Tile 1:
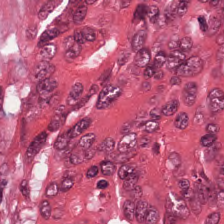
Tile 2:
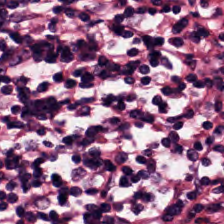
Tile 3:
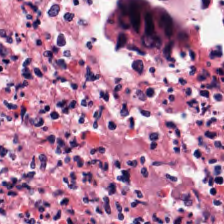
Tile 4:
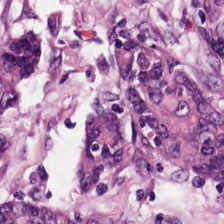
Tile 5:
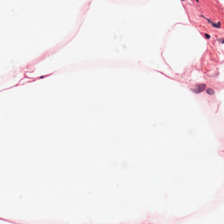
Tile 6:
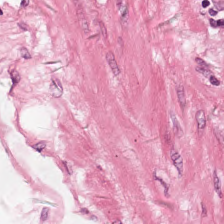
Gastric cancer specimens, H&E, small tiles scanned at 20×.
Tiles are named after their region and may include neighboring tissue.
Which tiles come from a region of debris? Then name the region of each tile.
Tile 3.
Tile 1: tumor epithelium.
Tile 2: lymphocyte aggregate.
Tile 3: debris.
Tile 4: tumor epithelium.
Tile 5: adipose tissue.
Tile 6: smooth muscle.